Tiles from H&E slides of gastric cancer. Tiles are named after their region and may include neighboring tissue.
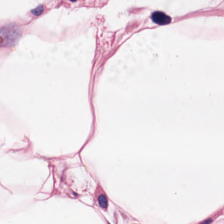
Adipose tissue.
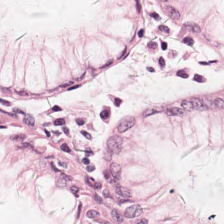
Normal gastric mucosa.
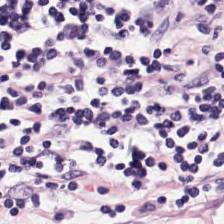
Lymphocyte aggregate.
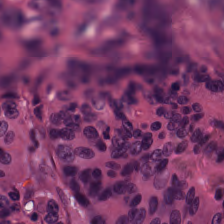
Tumor epithelium.